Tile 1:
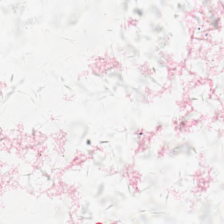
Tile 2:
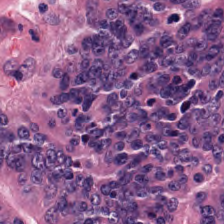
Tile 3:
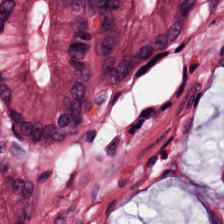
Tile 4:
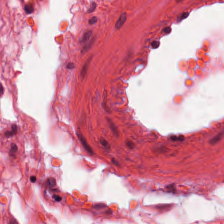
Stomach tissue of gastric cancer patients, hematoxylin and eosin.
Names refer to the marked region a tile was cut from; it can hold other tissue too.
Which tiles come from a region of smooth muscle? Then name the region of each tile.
Tile 4.
Tile 1: mucin.
Tile 2: tumor epithelium.
Tile 3: normal gastric mucosa.
Tile 4: smooth muscle.